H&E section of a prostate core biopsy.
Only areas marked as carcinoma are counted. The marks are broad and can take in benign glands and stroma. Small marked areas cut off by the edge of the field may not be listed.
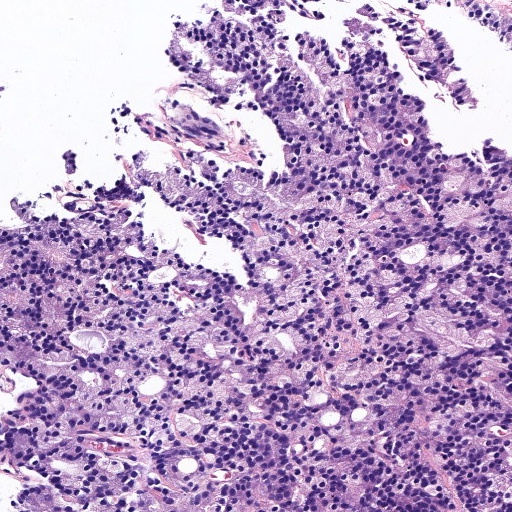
Diagnosis: adenocarcinoma of the prostate
Gleason pattern 4: about 75% of the tissue
There is a cribriform component.